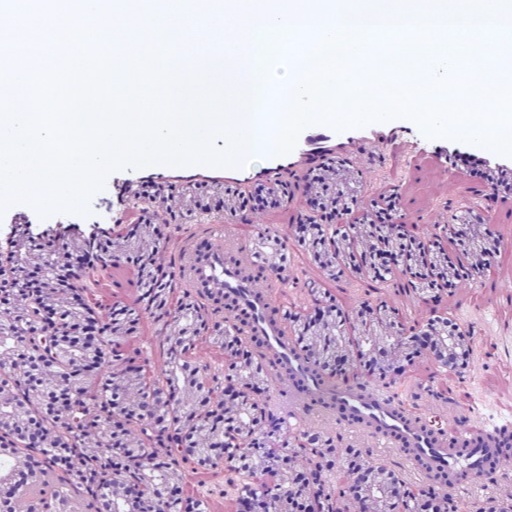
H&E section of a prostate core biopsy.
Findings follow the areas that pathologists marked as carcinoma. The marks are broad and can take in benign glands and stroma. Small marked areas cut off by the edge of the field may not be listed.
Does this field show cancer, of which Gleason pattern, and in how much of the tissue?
Yes: adenocarcinoma, Gleason pattern 4.
Pattern 4 in about 75% of the tissue.
No cribriform glands.